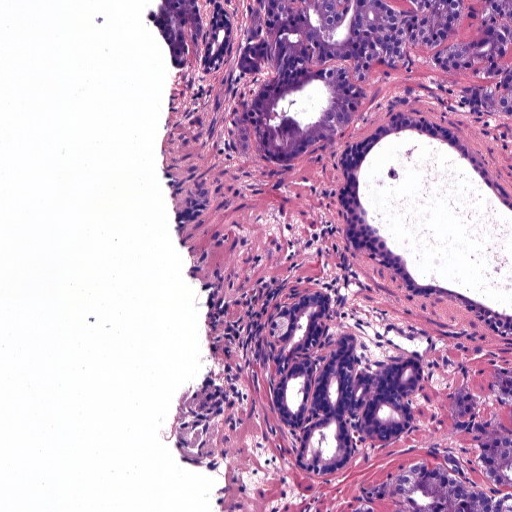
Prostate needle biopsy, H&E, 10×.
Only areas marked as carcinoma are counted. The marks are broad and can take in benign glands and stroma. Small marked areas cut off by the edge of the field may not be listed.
Adenocarcinoma, Gleason pattern 4 in about 20% and pattern 3 in under 5% of the tissue.